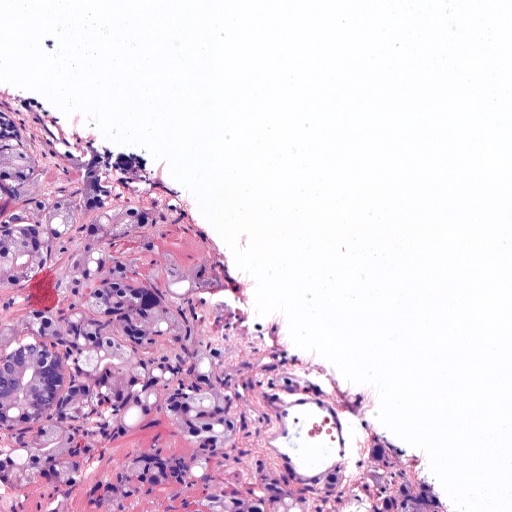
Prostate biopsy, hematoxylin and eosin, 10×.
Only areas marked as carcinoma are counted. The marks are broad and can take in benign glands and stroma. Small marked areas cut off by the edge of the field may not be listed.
Prostatic adenocarcinoma, Gleason pattern 5 in under 5% of the tissue.